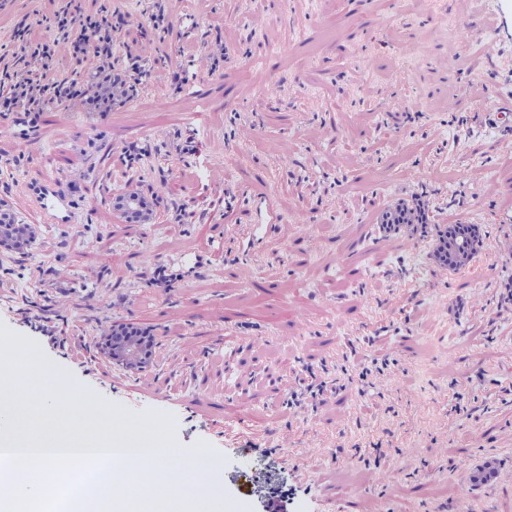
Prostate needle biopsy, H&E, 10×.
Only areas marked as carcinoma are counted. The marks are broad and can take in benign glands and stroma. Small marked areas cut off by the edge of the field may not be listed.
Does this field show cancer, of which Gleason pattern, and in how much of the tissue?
Yes: prostatic adenocarcinoma, Gleason patterns 5, 3 and 4.
Pattern 5 in about 15%, pattern 3 in under 5% and pattern 4 in under 5% of the tissue.